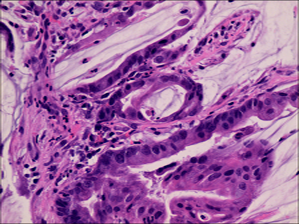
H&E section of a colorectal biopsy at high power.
Impression: adenocarcinoma.